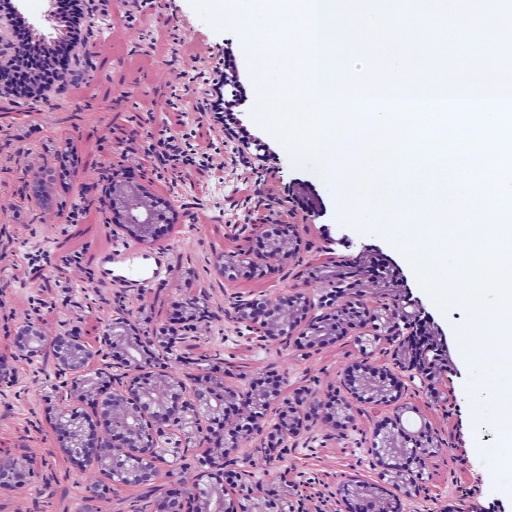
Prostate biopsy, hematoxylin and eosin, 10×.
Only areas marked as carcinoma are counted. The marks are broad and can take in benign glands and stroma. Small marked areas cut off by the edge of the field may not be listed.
Adenocarcinoma, Gleason pattern 3 in about 20% of the tissue.